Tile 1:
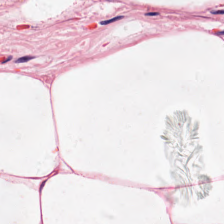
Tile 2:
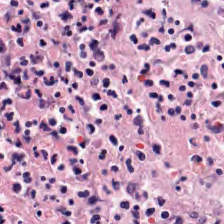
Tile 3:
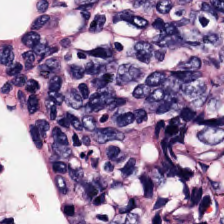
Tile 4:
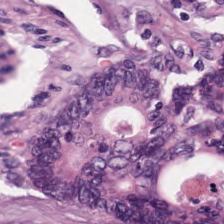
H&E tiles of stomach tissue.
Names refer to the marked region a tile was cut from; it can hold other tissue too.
Tile 1: adipose tissue.
Tile 2: debris.
Tile 3: tumor epithelium.
Tile 4: tumor epithelium.